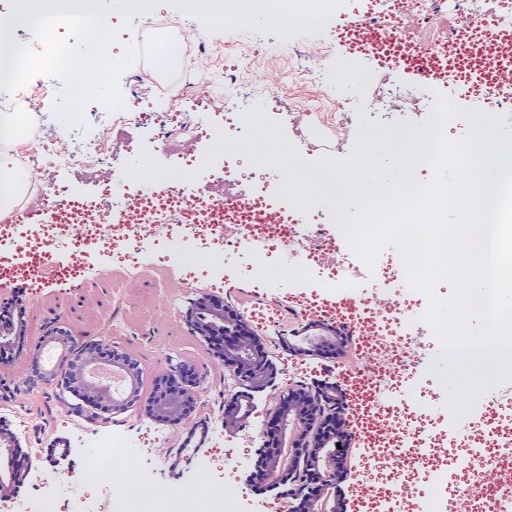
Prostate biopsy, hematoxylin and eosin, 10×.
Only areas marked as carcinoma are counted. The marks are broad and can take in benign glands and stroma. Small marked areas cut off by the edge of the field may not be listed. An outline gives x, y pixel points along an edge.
Adenocarcinoma of the prostate, Gleason pattern 3 in about 45% of the tissue.
Pattern 3:
(0, 280) (0, 425) (124, 429) (160, 462) (239, 469) (290, 511) (424, 511) (437, 469) (298, 316) (189, 280)